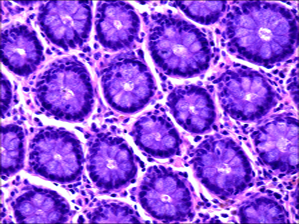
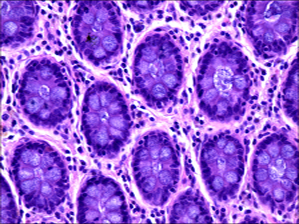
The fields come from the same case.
Colorectal biopsy, H&E, 400×.
Diagnosis: normal colorectal mucosa.